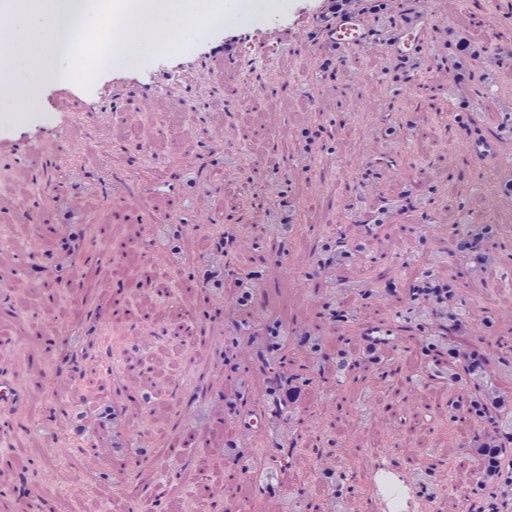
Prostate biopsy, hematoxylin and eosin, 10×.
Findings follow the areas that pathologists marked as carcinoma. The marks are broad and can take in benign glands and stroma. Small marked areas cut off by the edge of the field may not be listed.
Diagnosis: prostatic adenocarcinoma
Gleason pattern 5: about 65% of the tissue